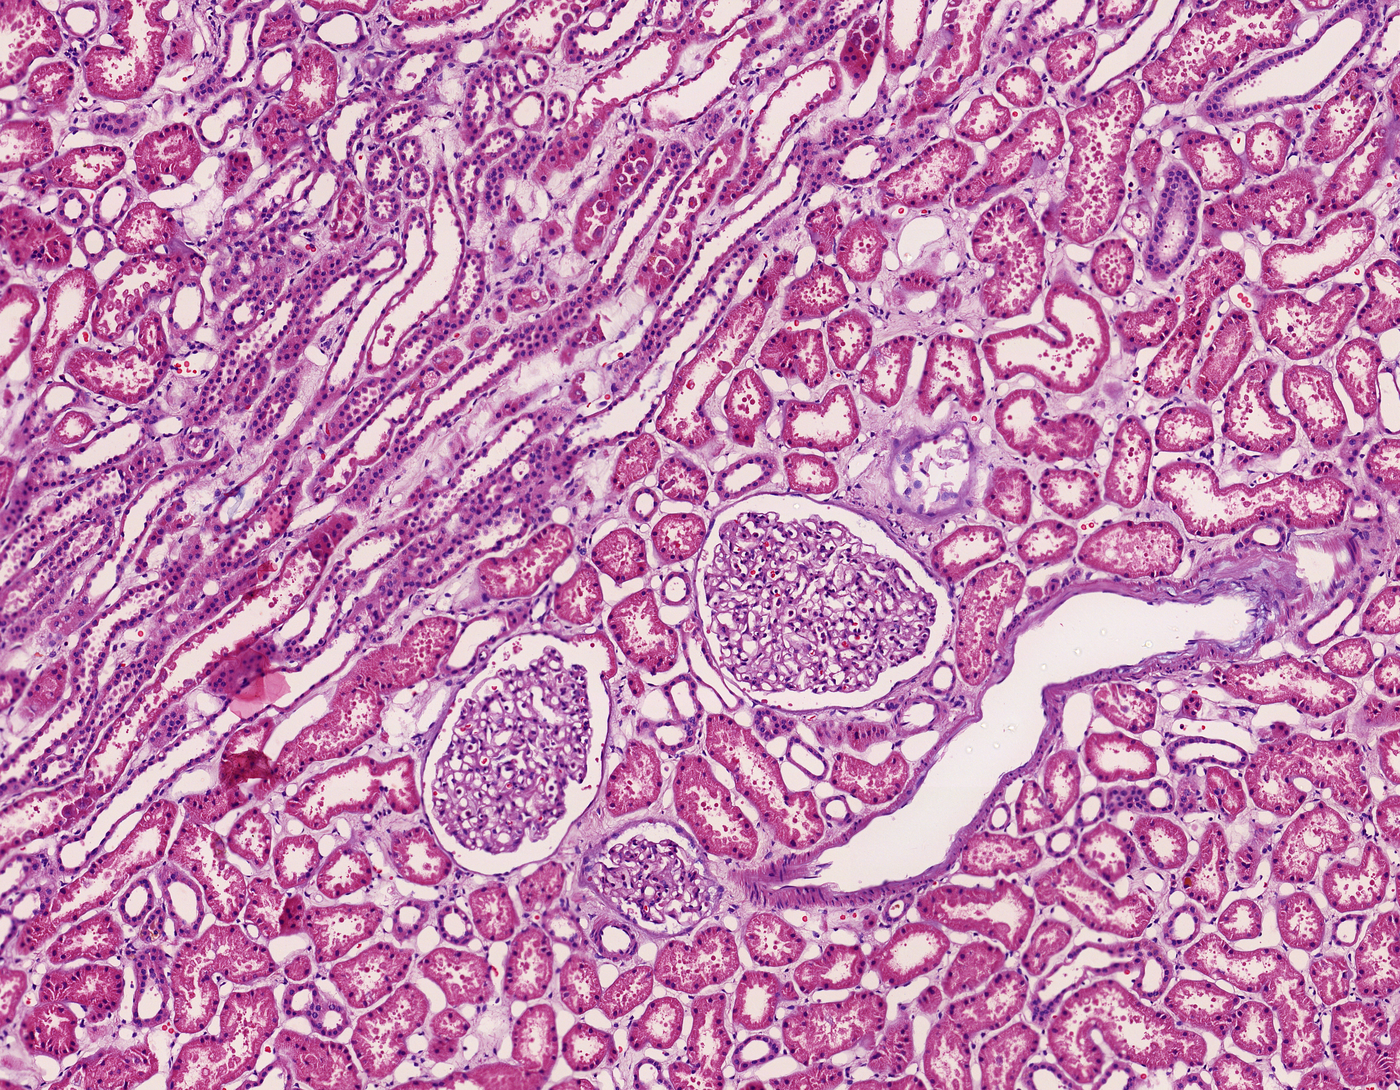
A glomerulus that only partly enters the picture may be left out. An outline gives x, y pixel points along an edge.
Kidney tissue section.
3 glomeruli, none sclerotic.
Non-sclerosed:
- 595,628 524,631 468,675 425,730 418,772 427,833 443,865 472,884 507,884 537,868 593,812 622,724 618,653
- 650,811 596,831 573,883 613,922 667,943 715,916 726,859 685,820
- 758,492 703,543 688,599 698,656 724,705 777,730 835,735 937,688 960,636 957,579 925,543 821,491